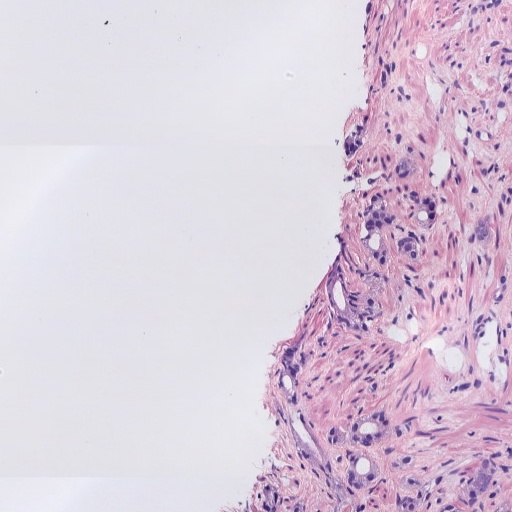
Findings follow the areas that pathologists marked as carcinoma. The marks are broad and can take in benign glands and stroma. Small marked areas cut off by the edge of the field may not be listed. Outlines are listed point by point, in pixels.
Prostate needle biopsy, H&E, 10×.
Diagnosis: prostatic adenocarcinoma
Gleason pattern 3: about 65% of the tissue
Pattern 3:
(412, 159) (357, 207) (327, 318) (279, 359) (302, 475) (263, 482) (254, 511) (511, 511) (511, 262) (495, 219) (457, 214)